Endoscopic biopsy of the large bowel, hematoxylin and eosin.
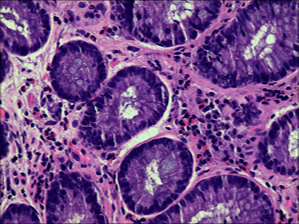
The tissue shows bland colorectal crypts without dysplasia.